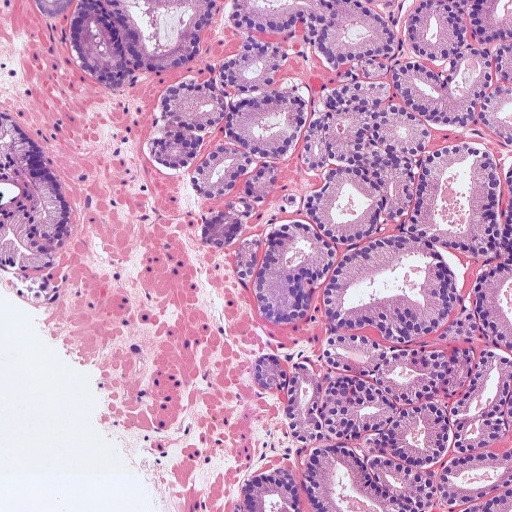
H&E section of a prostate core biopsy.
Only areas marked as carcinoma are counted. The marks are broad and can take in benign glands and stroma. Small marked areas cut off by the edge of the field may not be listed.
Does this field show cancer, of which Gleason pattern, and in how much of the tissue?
Yes: adenocarcinoma of the prostate, Gleason pattern 3.
Pattern 3 in about 70% of the tissue.